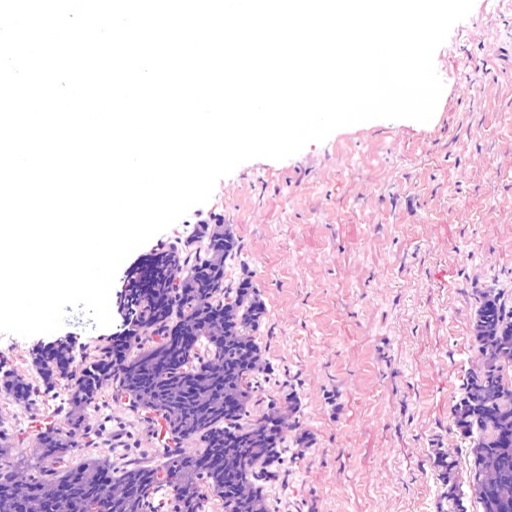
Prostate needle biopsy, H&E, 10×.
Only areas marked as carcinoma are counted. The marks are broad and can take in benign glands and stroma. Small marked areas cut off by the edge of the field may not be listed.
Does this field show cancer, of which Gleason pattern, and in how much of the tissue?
Yes: adenocarcinoma, Gleason pattern 5.
Pattern 5 in about 45% of the tissue.